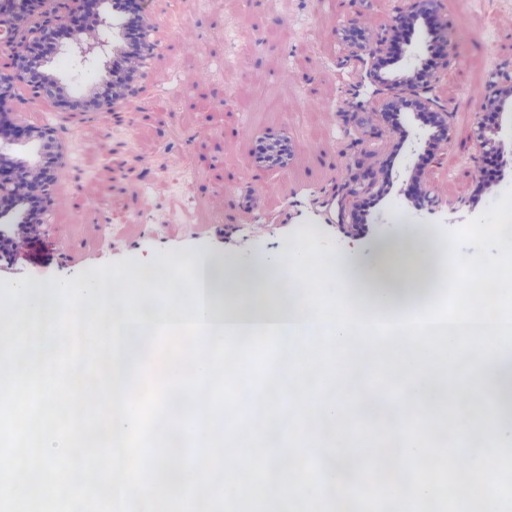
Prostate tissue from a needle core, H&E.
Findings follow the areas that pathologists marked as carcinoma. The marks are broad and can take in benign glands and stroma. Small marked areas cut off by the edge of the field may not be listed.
Benign prostatic tissue; no carcinoma.